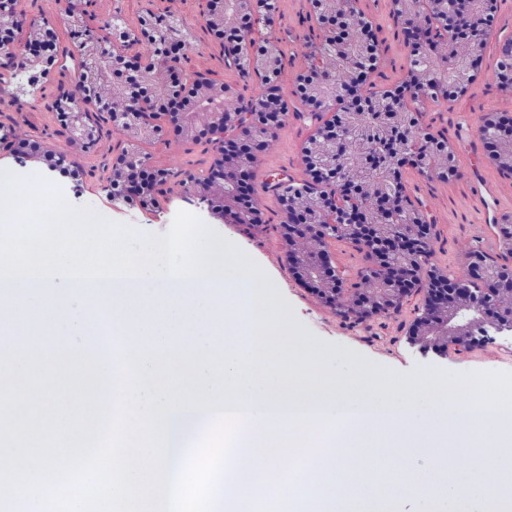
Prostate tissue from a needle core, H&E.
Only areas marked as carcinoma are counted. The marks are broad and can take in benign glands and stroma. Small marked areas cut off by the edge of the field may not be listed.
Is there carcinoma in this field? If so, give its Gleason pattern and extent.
Yes: adenocarcinoma of the prostate, Gleason pattern 4.
Pattern 4 in nearly all of the tissue.
No cribriform glands.